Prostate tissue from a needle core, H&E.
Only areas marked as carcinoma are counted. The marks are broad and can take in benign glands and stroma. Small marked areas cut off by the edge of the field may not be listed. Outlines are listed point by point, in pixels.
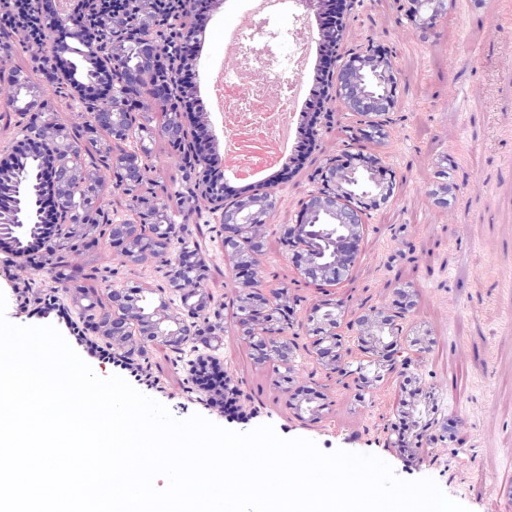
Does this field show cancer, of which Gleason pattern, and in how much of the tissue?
Yes: adenocarcinoma, Gleason patterns 4 and 3.
Pattern 4 in about 40% and pattern 3 in about 10% of the tissue.
No cribriform glands.
Pattern 4:
(0, 74) (0, 168) (24, 138) (50, 143) (63, 228) (29, 264) (93, 340) (179, 399) (180, 366) (213, 356) (270, 410) (285, 408) (313, 373) (359, 417) (375, 417) (388, 400) (392, 454) (405, 472) (432, 471) (481, 439) (481, 420) (448, 407) (441, 372) (450, 331) (438, 319) (416, 321) (421, 290) (387, 286) (358, 304) (311, 296) (277, 269) (262, 241) (287, 213) (286, 197) (267, 191) (216, 210) (201, 207) (185, 108) (152, 18) (125, 10) (102, 32) (124, 87) (108, 109) (83, 111) (27, 68)
Pattern 3:
(500, 0) (398, 0) (384, 45) (367, 53) (351, 52) (342, 61) (338, 91) (352, 119) (341, 152) (314, 168) (307, 196) (296, 206) (293, 226) (283, 227) (276, 240) (277, 253) (296, 282) (319, 291) (346, 287) (362, 263) (367, 220) (381, 215) (399, 196) (400, 178) (384, 164) (382, 152) (393, 140) (400, 103) (393, 55) (402, 38) (419, 27) (441, 28) (455, 13) (484, 18)